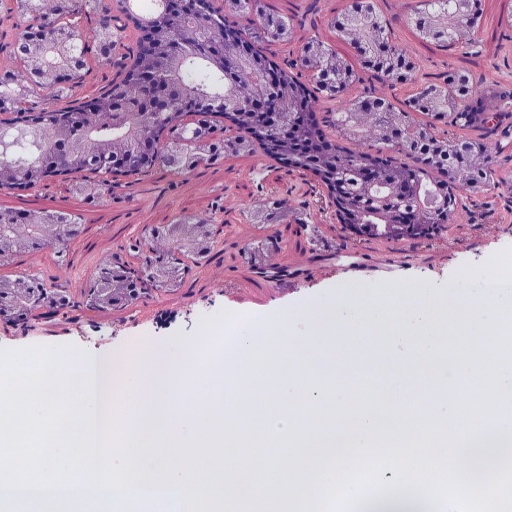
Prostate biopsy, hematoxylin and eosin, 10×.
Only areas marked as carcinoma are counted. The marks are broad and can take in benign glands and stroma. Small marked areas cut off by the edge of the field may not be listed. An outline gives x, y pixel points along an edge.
Adenocarcinoma of the prostate, Gleason pattern 4 in about 70% of the tissue.
There is a cribriform component.
Pattern 4:
340,239 308,193 264,187 217,206 175,207 141,220 117,258 77,276 77,245 91,223 93,231 100,207 131,202 154,185 209,168 222,155 211,140 169,147 146,174 131,181 71,185 60,202 0,202 0,335 37,322 94,320 149,293 179,296 186,293 193,266 211,261 238,265 259,286 289,280 277,246 270,239 241,235 248,231 281,231 312,265 338,261
0,118 0,178 7,181 46,170 136,167 162,118 213,108 242,119 281,159 320,170 367,230 405,233 437,219 446,207 433,185 411,170 337,150 328,118 303,83 197,5 154,31 137,75 109,100 67,115
0,113 37,107 49,94 61,94 128,56 128,41 107,0 0,0
208,0 313,81 366,146 487,204 511,228 511,170 503,166 511,155 511,92 477,68 471,35 511,20 511,0